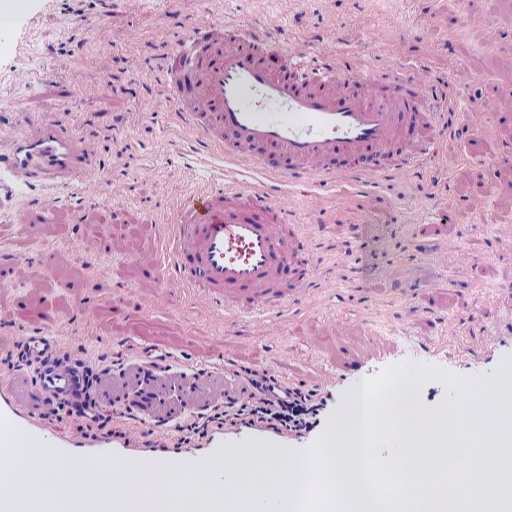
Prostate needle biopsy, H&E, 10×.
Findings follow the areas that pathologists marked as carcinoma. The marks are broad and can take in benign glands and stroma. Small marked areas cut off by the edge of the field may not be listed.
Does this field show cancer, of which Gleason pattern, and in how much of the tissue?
Benign prostatic tissue; no carcinoma.